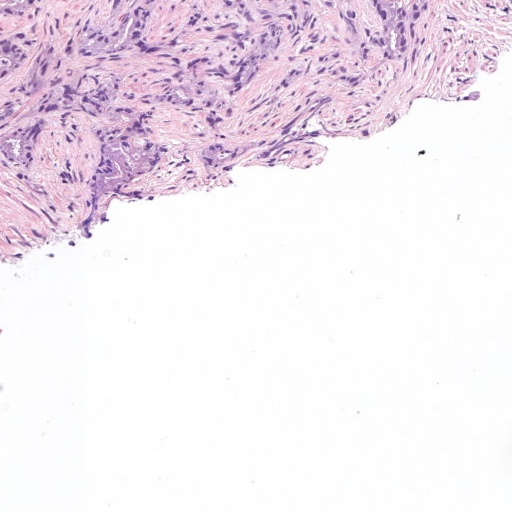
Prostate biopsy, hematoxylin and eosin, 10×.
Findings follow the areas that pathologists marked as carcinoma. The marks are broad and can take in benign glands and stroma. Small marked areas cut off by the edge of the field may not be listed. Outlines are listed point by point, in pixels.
Adenocarcinoma of the prostate, Gleason pattern 4 in nearly all of the tissue.
No cribriform glands.
Pattern 4:
0,265 113,204 298,169 403,106 470,102 511,46 511,0 0,0